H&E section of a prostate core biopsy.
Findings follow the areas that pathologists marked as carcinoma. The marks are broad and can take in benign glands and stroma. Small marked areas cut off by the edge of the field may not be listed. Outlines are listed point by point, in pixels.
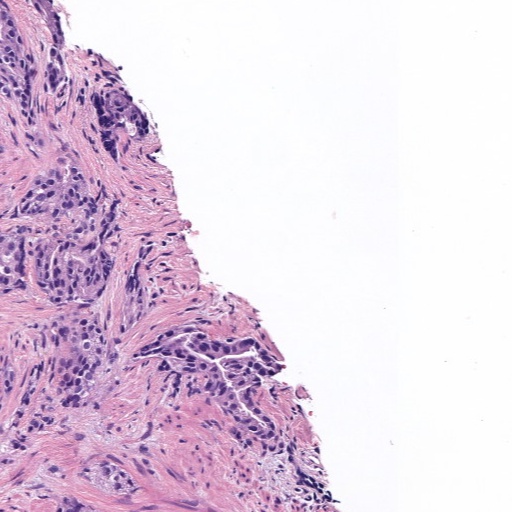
Diagnosis: prostatic adenocarcinoma
Gleason pattern 4: about 25% of the tissue
Pattern 4:
(0, 461) (0, 511) (110, 511) (108, 506) (88, 497) (14, 480)
(0, 2) (0, 293) (87, 306) (116, 277) (109, 237) (123, 207) (98, 197) (87, 157) (56, 134) (32, 48)